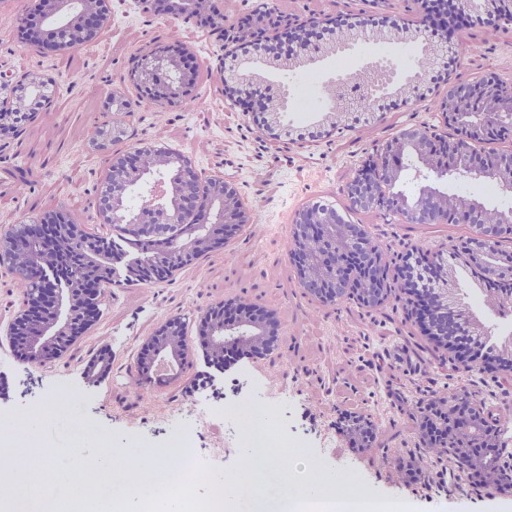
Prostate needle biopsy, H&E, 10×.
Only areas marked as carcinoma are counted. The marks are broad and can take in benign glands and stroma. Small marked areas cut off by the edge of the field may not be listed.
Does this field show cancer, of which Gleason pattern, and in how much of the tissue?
Yes: adenocarcinoma, Gleason pattern 3.
Pattern 3 in nearly all of the tissue.